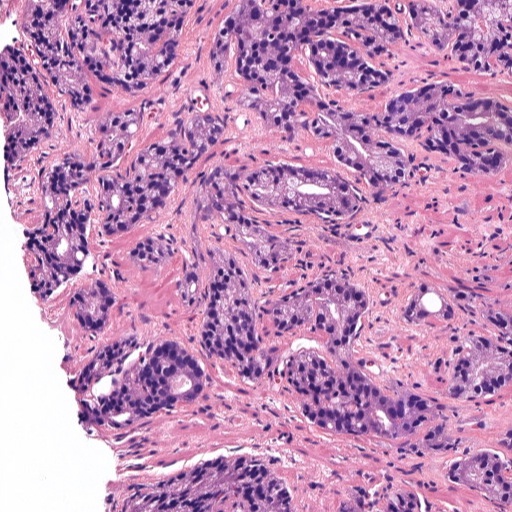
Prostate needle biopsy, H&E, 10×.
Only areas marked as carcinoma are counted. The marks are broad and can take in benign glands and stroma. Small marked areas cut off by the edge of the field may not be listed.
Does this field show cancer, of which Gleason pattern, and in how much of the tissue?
Yes: adenocarcinoma, Gleason pattern 4.
Pattern 4 in nearly all of the tissue.
There is a cribriform component.